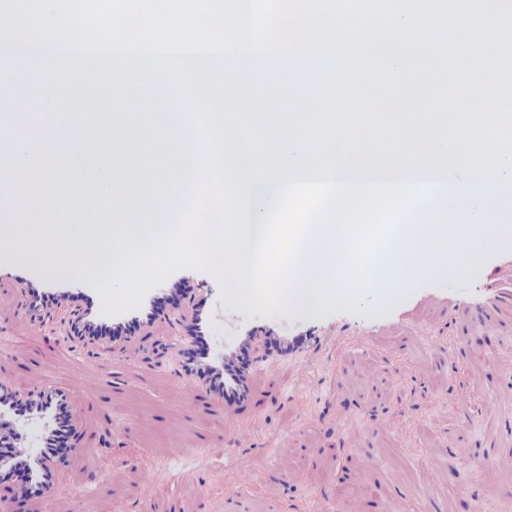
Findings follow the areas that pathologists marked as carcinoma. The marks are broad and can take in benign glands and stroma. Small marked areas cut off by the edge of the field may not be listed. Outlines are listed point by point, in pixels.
Prostate needle biopsy, H&E, 10×.
No carcinoma. Benign prostate.